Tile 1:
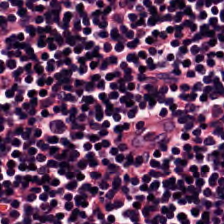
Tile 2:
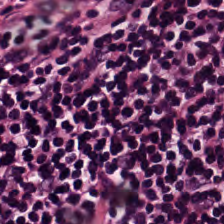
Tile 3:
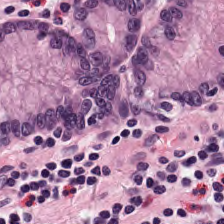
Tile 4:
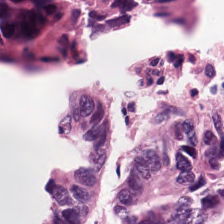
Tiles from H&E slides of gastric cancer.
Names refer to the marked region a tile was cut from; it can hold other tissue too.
Tile 1: lymphocyte aggregate.
Tile 2: lymphocyte aggregate.
Tile 3: normal mucosa.
Tile 4: tumor epithelium.